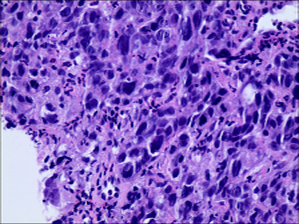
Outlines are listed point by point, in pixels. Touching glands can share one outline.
Endoscopic biopsy of the large bowel, hematoxylin and eosin.
Tumor:
(0, 0) (0, 116) (55, 170) (52, 223) (298, 223) (298, 0)
Diagnosis: adenocarcinoma.